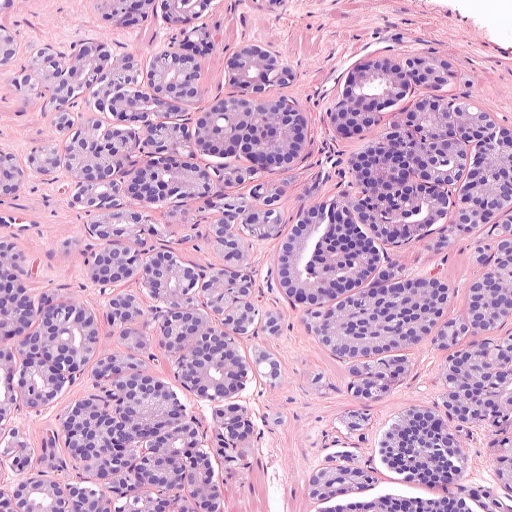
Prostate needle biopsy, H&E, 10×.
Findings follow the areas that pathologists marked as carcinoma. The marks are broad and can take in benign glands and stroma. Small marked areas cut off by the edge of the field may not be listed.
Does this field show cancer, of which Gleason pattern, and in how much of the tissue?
Yes: adenocarcinoma, Gleason patterns 4 and 3.
Pattern 4 in about 60% and pattern 3 in under 5% of the tissue.